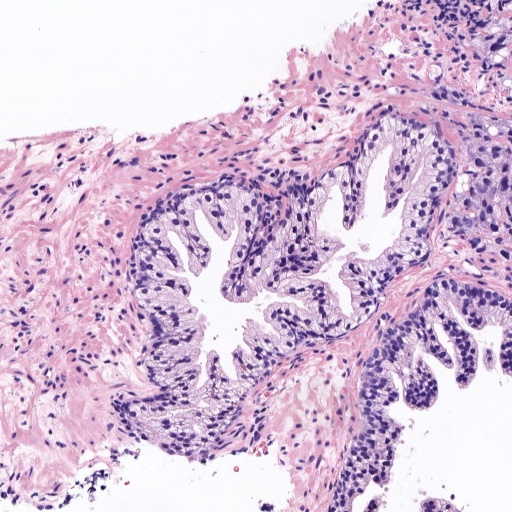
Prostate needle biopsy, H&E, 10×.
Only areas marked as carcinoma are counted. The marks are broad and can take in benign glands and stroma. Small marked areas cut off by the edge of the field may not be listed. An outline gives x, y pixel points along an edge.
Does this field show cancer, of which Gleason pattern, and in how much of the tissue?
Yes: prostatic adenocarcinoma, Gleason pattern 5.
Pattern 5 in about 5% of the tissue.
Pattern 5:
463,110 459,117 449,116 447,123 464,148 466,188 459,205 439,222 440,230 472,256 491,256 511,265 511,156 505,149 507,131 496,116
489,0 490,20 471,27 460,39 460,44 467,58 483,62 495,72 511,75 511,0